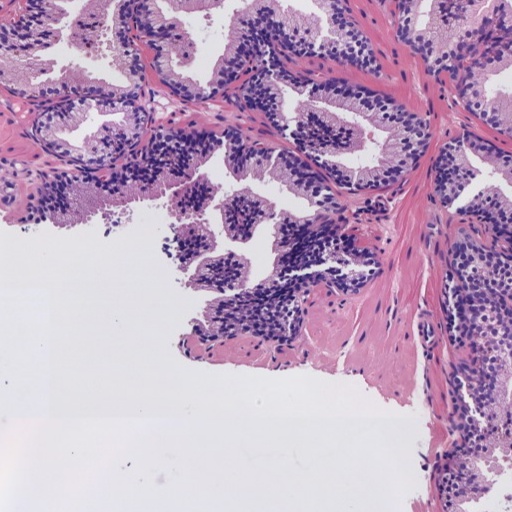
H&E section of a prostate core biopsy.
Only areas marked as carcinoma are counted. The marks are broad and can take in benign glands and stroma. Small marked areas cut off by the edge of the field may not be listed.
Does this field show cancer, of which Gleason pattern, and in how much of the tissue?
Benign prostatic tissue; no carcinoma.